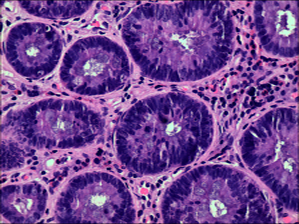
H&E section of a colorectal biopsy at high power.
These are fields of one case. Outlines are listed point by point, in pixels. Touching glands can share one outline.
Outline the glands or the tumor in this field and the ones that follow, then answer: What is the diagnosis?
Glands in the picture above:
16,143 0,145 0,167 5,165 8,167 17,166 23,161 25,153 17,147
1,189 0,213 11,223 32,223 44,209 46,193 38,185 21,187 8,185
6,117 7,124 17,127 20,138 37,147 80,146 94,137 96,129 102,130 103,119 77,101 61,103 50,99 31,106 21,114 9,111
14,28 7,42 7,58 18,72 27,76 50,71 57,62 60,51 51,27 24,23
19,0 29,12 32,12 38,16 55,19 57,17 67,18 80,15 91,0
130,195 118,179 107,173 80,176 62,194 59,222 131,223 134,211
106,38 81,39 66,53 60,77 69,88 75,87 78,93 104,93 106,88 112,90 128,74 123,51
202,103 171,93 136,103 116,133 122,162 144,173 191,162 197,148 211,141 210,115
219,0 138,8 123,36 141,74 178,81 222,67 230,52 232,24
163,196 165,223 274,223 261,192 221,165 192,170
278,108 249,128 240,144 250,168 286,206 298,210 298,113
256,0 255,26 264,48 285,56 298,54 298,0
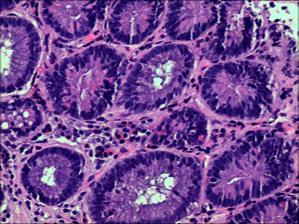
Glands in the picture above:
1,18 0,91 12,91 31,75 40,48 36,42 38,36 27,22
34,102 28,98 18,99 12,103 0,102 0,132 13,130 19,136 26,136 40,121 40,114
50,147 33,155 24,165 22,183 33,196 38,194 42,202 56,204 76,190 82,182 82,175 78,173 79,158 75,153
44,0 46,22 63,36 86,34 94,20 103,17 103,0
120,57 113,50 99,45 91,47 82,57 65,59 62,65 55,65 55,71 51,75 46,73 45,79 51,96 56,99 54,112 66,110 74,117 87,119 101,113 107,104 111,104
199,171 190,158 170,152 126,159 95,188 91,213 96,223 172,223 197,199
161,0 120,0 109,20 114,36 130,43 148,35 157,25 156,17 162,8
185,45 164,45 140,60 125,83 126,107 151,109 181,92 193,62
203,115 191,108 184,108 179,112 175,111 169,119 158,126 158,129 160,129 160,127 164,125 167,133 161,137 154,135 151,140 154,144 166,143 170,147 185,149 183,144 185,140 192,143 196,141 199,134 205,134
169,0 171,12 166,26 170,35 177,39 196,37 207,25 213,24 216,20 213,6 215,0
266,76 246,61 217,64 203,79 202,93 210,107 220,113 257,116 258,105 270,101 270,91 264,81
289,145 274,130 266,135 254,133 235,151 216,160 207,198 214,204 231,206 277,187 291,172
224,0 221,4 221,20 216,32 218,37 211,43 210,48 216,54 238,54 250,45 251,36 248,29 252,24 251,11 243,6 244,0
298,209 282,197 268,198 237,215 229,223 298,223
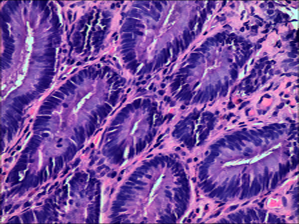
Glands in the picture above:
48,0 7,0 0,11 5,46 0,53 0,150 6,132 10,138 22,106 43,91 53,75 61,26
111,69 81,70 39,108 34,134 7,177 13,187 7,195 42,182 82,146 116,102 119,84
99,182 76,173 68,186 59,189 55,202 47,199 41,211 25,212 8,223 98,223
98,9 81,18 80,26 74,35 74,47 77,52 96,51 102,47 100,44 109,20
148,99 136,99 128,104 112,122 103,154 111,162 121,163 126,155 131,157 154,135 154,125 161,116
183,168 167,156 155,157 139,167 113,202 111,223 175,223 188,198
214,0 142,0 135,4 121,27 127,68 134,73 148,72 184,48 200,30
251,42 224,32 207,39 191,53 191,63 180,69 171,84 171,92 186,104 206,102 217,94 224,95 236,78 237,68 251,52
212,113 201,113 195,109 177,123 172,134 188,147 200,143 213,126 214,116
298,127 270,124 215,142 199,168 203,190 219,198 239,192 243,198 273,188 298,163
218,222 218,223 283,223 276,216 269,214 266,210 259,210 257,213 250,210 247,214 242,212 238,212 230,214 228,220 223,219
273,61 270,61 266,57 262,58 239,85 239,89 245,92 255,90 260,83 264,82 271,75
298,30 294,39 290,42 291,50 288,53 288,58 285,61 288,62 296,71 294,73 288,73 287,75 293,74 298,76
Low-grade dysplasia (intraepithelial neoplasia).